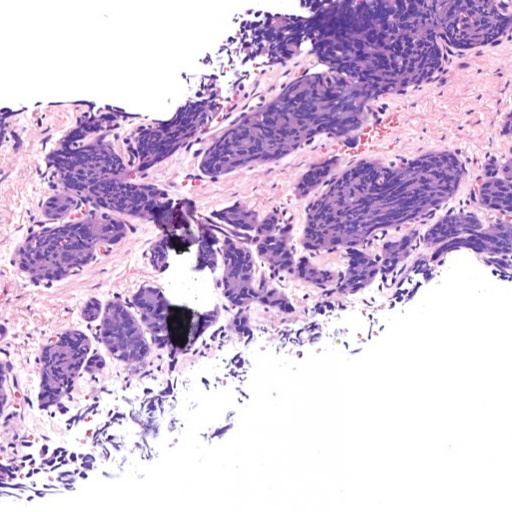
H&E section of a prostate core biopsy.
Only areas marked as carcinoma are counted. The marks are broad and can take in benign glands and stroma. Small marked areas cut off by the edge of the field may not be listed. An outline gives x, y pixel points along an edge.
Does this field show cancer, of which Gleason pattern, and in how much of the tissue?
Yes: prostatic adenocarcinoma, Gleason pattern 5.
Pattern 5 in about 45% of the tissue.
Pattern 5:
(215, 100) (202, 100) (185, 108) (166, 123) (133, 130) (131, 144) (139, 157) (136, 168) (124, 162) (115, 145) (98, 141) (78, 148) (73, 146) (115, 125) (122, 117) (121, 111) (99, 113) (77, 123) (45, 158) (46, 167) (57, 170) (60, 174) (58, 180) (62, 189) (44, 204) (42, 216) (52, 221) (67, 221) (45, 226) (24, 237) (10, 251) (9, 265) (22, 273) (31, 284) (37, 283) (43, 288) (52, 287) (66, 278) (76, 278) (87, 268) (96, 265) (99, 258) (94, 251) (100, 241) (115, 248) (129, 237) (131, 225) (125, 220) (119, 220) (118, 214) (150, 220) (170, 200) (169, 192) (158, 184) (131, 183) (127, 177) (136, 173) (137, 167) (142, 169) (147, 164) (165, 158) (189, 142) (214, 120) (219, 109)
(85, 333) (76, 329) (68, 330) (55, 343) (40, 347) (38, 411) (47, 410) (53, 405) (63, 415) (68, 412) (69, 408) (59, 402) (73, 390) (75, 374) (91, 348) (91, 341)
(88, 298) (82, 310) (82, 318) (85, 321) (91, 321) (101, 316) (100, 328) (103, 342) (112, 356) (124, 363) (138, 362) (149, 356) (150, 344) (137, 320) (122, 301) (110, 297) (103, 305) (96, 298)
(511, 0) (338, 0) (308, 20) (271, 17) (264, 25) (266, 66) (295, 58) (307, 35) (313, 54) (329, 68) (297, 78) (238, 119) (199, 160) (198, 175) (266, 168) (318, 137) (356, 147) (371, 123) (367, 102) (434, 80) (440, 65) (436, 35) (462, 52) (487, 46) (511, 26)
(511, 225) (501, 217) (490, 230) (467, 212) (454, 214) (427, 229) (415, 228) (370, 253) (370, 244) (381, 233) (422, 221) (449, 201) (460, 174) (460, 161) (446, 151) (438, 151) (399, 171) (371, 160) (339, 173) (346, 156) (322, 161) (311, 168) (292, 194) (292, 201) (297, 202) (316, 189) (323, 190) (306, 207) (305, 225) (296, 239) (297, 245) (308, 251) (306, 258) (297, 260) (292, 255) (293, 228) (284, 222) (283, 208) (274, 210) (263, 221) (256, 208) (246, 203) (232, 204) (214, 216) (231, 228) (222, 239) (221, 290) (236, 314) (226, 335) (240, 345) (250, 338) (248, 307) (253, 302) (280, 312) (296, 311) (293, 299) (272, 286) (279, 278) (330, 289) (347, 297) (363, 290) (385, 268) (403, 262) (419, 247) (430, 252) (427, 264) (456, 251) (486, 257) (511, 255)
(487, 155) (479, 164) (478, 176) (483, 181) (472, 193) (471, 204) (482, 210) (503, 212) (511, 218) (511, 160) (500, 166) (495, 153)